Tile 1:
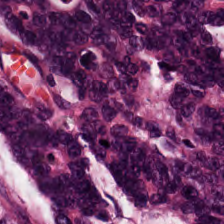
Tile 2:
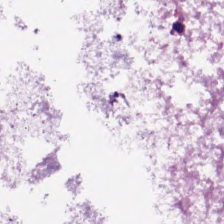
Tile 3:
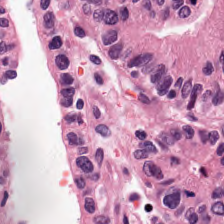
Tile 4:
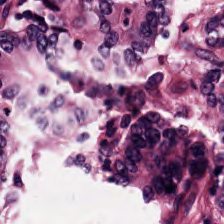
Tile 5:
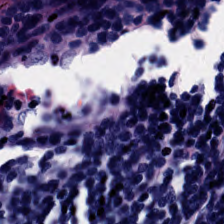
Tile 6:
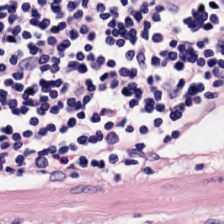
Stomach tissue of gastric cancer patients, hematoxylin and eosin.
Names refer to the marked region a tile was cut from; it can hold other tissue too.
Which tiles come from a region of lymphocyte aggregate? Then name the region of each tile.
Tiles 5 and 6.
Tile 1: tumor epithelium.
Tile 2: debris.
Tile 3: tumor epithelium.
Tile 4: tumor epithelium.
Tile 5: lymphocyte aggregate.
Tile 6: lymphocyte aggregate.